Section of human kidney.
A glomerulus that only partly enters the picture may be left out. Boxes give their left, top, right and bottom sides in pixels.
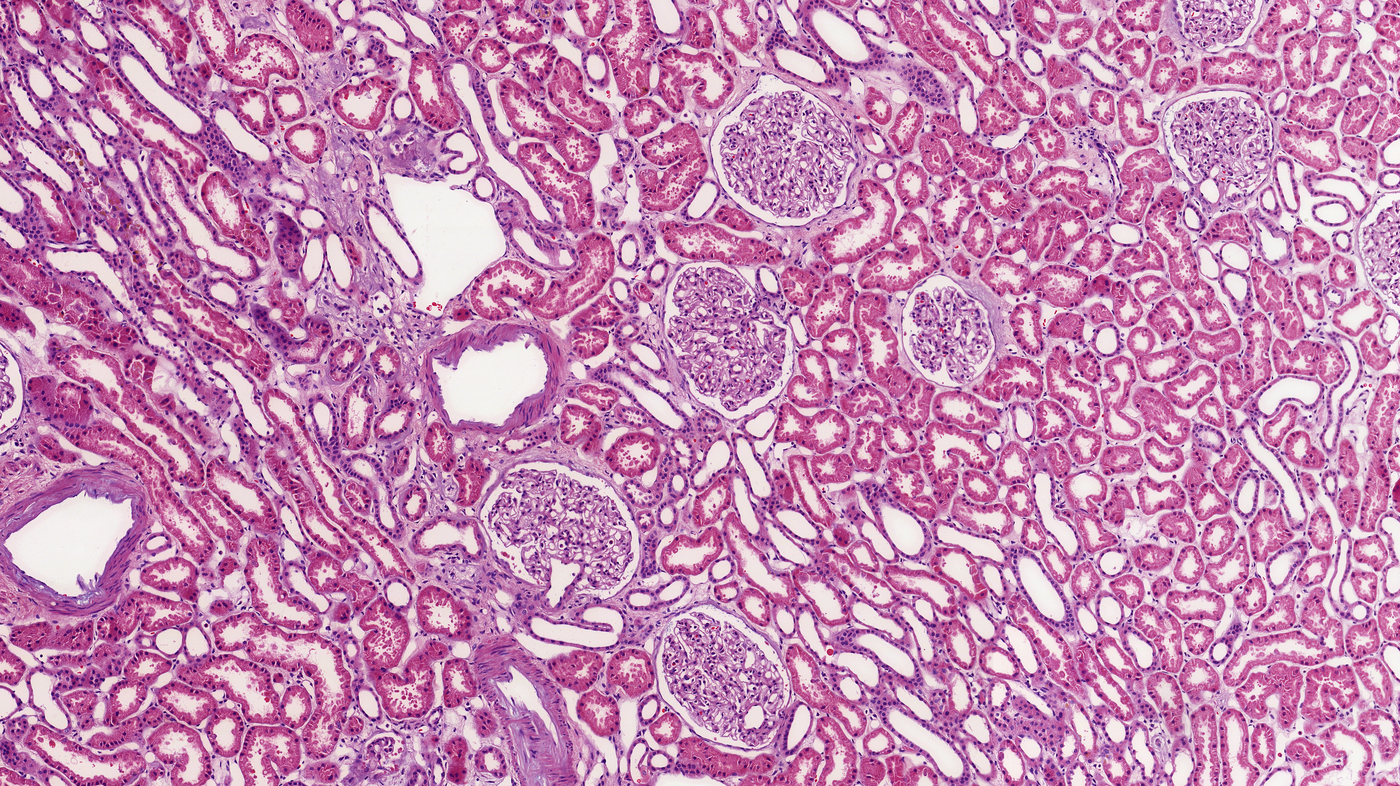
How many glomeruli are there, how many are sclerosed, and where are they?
6 glomeruli, none sclerosed.
Normal:
- left=477, top=457, right=645, bottom=616
- left=651, top=602, right=795, bottom=751
- left=658, top=254, right=795, bottom=416
- left=709, top=68, right=861, bottom=229
- left=899, top=269, right=999, bottom=390
- left=1164, top=82, right=1279, bottom=217